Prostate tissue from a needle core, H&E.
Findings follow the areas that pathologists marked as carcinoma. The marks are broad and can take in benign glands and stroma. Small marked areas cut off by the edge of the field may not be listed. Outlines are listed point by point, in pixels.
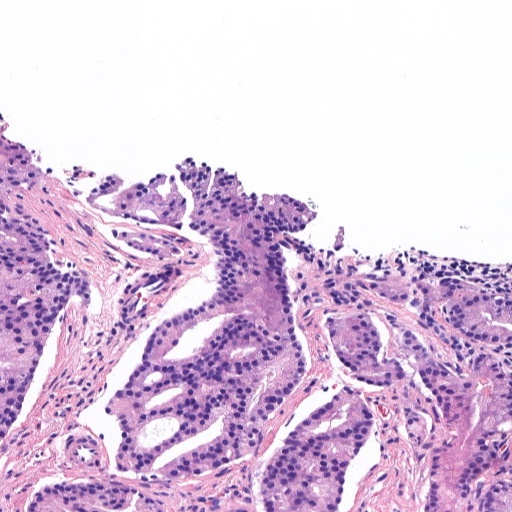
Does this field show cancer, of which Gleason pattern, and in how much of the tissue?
Yes: adenocarcinoma of the prostate, Gleason pattern 4.
Pattern 4 in about 70% of the tissue.
Pattern 4:
0,118 0,455 24,408 63,367 81,307 81,287 50,234 38,184
110,192 108,211 206,241 217,295 156,328 112,398 120,476 53,486 27,511 511,511 511,302 476,297 418,330 295,308 308,325 284,272 315,221 298,203 249,202 226,176